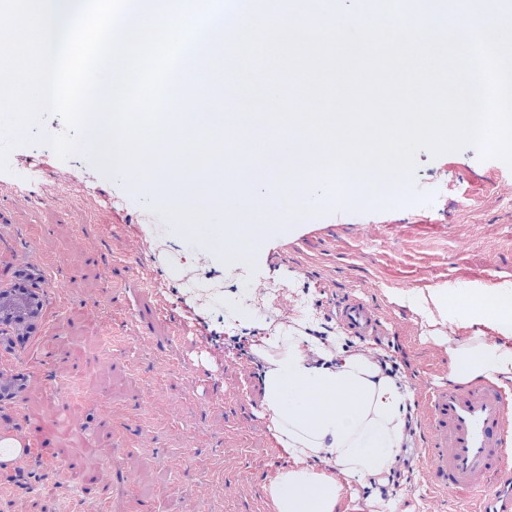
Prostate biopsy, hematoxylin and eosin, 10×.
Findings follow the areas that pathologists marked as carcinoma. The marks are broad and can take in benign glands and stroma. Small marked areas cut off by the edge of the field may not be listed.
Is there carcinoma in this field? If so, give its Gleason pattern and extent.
Yes: adenocarcinoma, Gleason pattern 3.
Pattern 3 in under 5% of the tissue.